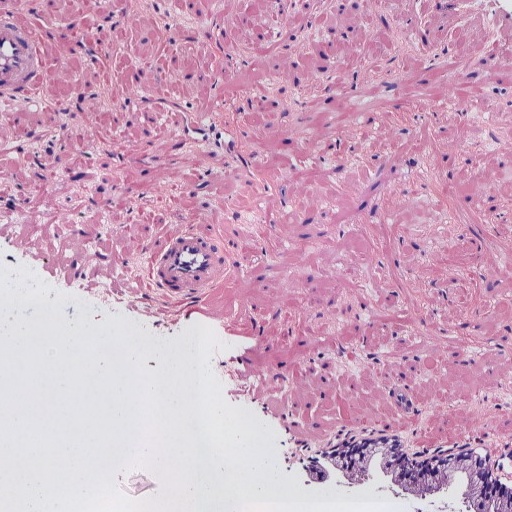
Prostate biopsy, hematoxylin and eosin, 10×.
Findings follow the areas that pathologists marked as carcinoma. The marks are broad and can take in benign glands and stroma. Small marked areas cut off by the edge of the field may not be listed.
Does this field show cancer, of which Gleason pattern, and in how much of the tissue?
No carcinoma. Benign prostate.